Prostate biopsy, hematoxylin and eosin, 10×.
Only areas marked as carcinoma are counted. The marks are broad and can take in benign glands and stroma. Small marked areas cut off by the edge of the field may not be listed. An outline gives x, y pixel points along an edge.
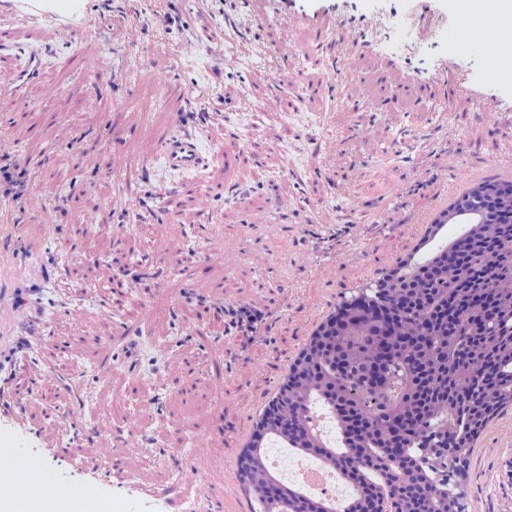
Diagnosis: adenocarcinoma
Gleason pattern 4: about 30% of the tissue
Cribriform glands are present.
Pattern 4:
498,511 486,473 511,459 511,178 432,207 283,381 258,375 221,334 10,256 59,297 243,381 279,418 273,442 214,487 207,511